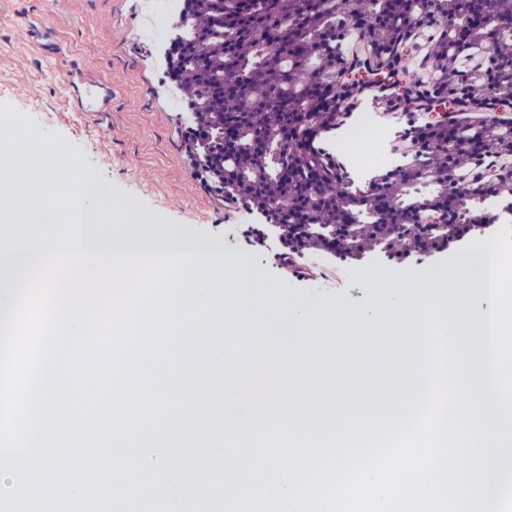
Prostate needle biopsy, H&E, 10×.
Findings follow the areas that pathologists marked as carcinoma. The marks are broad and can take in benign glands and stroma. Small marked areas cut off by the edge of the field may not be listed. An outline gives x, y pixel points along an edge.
Diagnosis: prostatic adenocarcinoma
Gleason pattern 4: about 75% of the tissue
Cribriform glands are present.
Pattern 4:
181,0 173,153 268,248 319,273 369,255 418,268 511,218 511,0